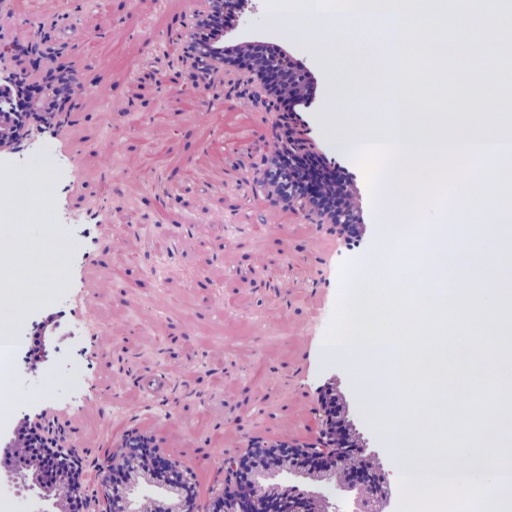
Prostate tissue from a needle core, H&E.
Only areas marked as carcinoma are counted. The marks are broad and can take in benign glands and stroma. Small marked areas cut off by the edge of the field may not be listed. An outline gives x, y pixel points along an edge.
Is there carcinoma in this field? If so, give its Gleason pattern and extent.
Benign prostatic tissue; no carcinoma.